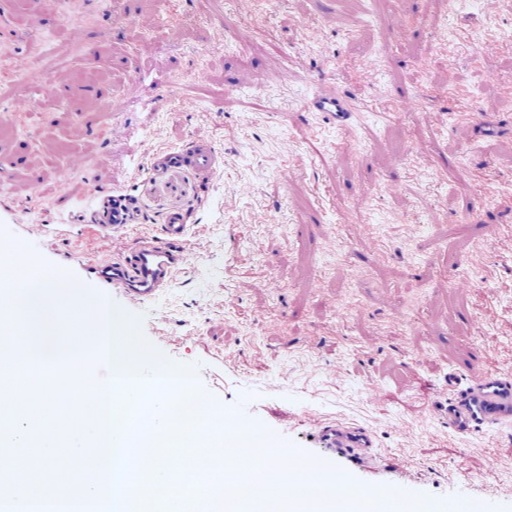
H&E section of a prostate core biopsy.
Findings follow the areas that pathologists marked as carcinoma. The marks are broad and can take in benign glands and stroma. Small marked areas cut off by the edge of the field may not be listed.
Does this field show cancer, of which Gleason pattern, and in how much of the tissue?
Benign prostatic tissue; no carcinoma.